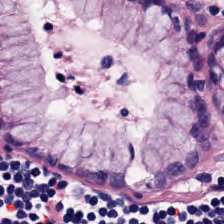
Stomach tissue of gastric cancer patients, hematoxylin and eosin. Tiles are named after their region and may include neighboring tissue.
Region of normal mucosa.
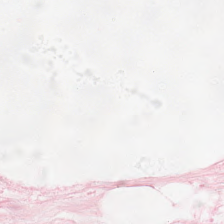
Region of mucus.
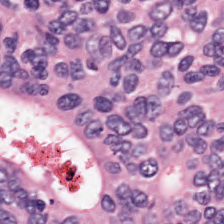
Region of tumor epithelium.
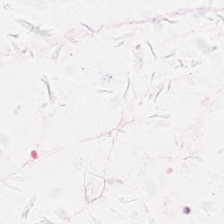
Region of mucus.
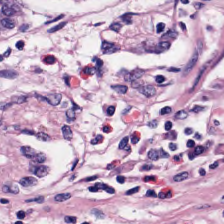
Region of stroma.
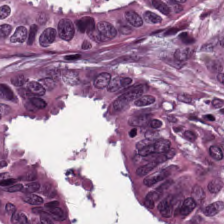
Region of tumor epithelium.